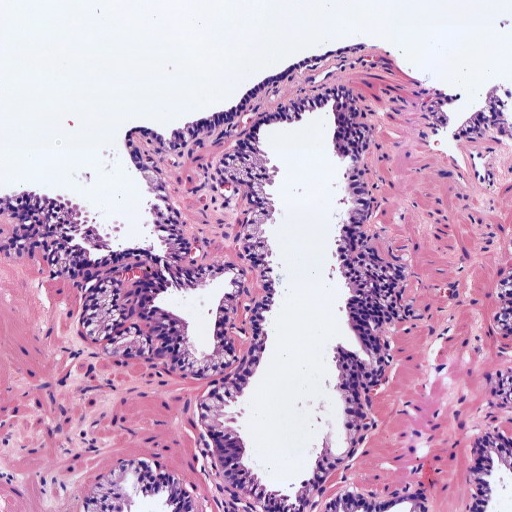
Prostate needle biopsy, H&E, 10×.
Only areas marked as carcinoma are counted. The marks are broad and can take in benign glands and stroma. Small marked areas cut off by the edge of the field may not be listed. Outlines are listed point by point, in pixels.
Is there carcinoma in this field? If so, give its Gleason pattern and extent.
Benign prostatic tissue; no carcinoma.